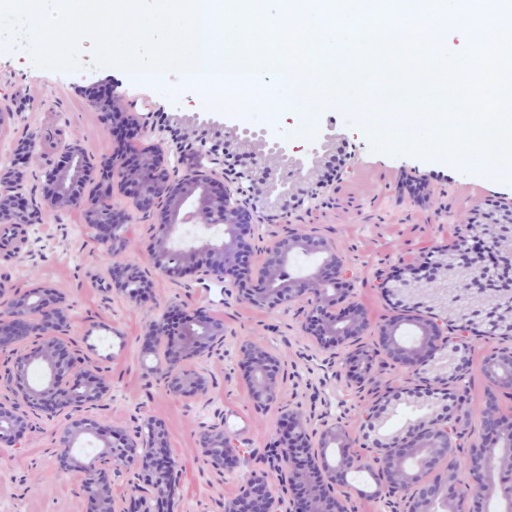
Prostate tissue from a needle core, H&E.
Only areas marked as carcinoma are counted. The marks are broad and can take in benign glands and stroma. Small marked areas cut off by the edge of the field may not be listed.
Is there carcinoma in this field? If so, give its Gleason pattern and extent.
Yes: adenocarcinoma of the prostate, Gleason pattern 3.
Pattern 3 in about 55% of the tissue.